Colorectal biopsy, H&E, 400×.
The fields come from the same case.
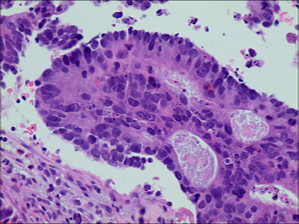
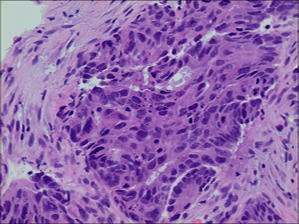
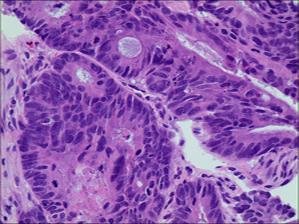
The findings are those of adenocarcinoma.